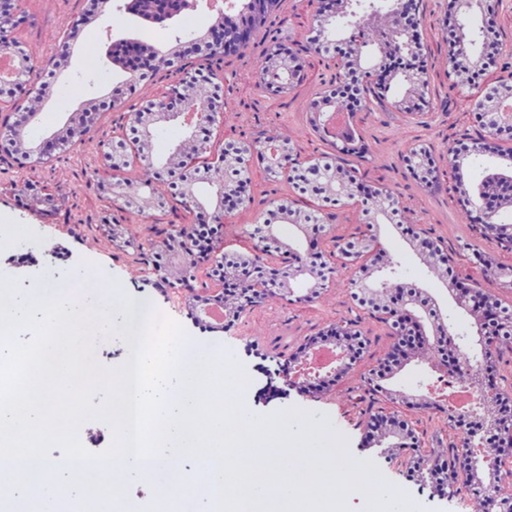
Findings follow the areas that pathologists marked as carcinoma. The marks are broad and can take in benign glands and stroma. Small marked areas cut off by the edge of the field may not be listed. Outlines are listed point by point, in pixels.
H&E section of a prostate core biopsy.
Adenocarcinoma, Gleason pattern 3 in about 80% and pattern 4 in under 5% of the tissue.
Pattern 3:
0,0 0,157 28,220 49,227 62,216 47,164 124,107 122,126 98,141 104,171 94,187 107,200 88,218 88,233 110,256 137,262 151,248 156,279 191,293 188,310 205,335 236,332 263,301 292,307 322,299 334,276 347,272 347,315 292,353 287,387 303,396 328,391 358,368 374,330 394,335 400,344 359,373 379,413 356,443 389,461 419,447 418,430 397,410 423,407 451,425 438,430 416,473 423,490 443,502 454,496 455,456 468,500 481,511 511,511 511,494 500,490 511,471 511,411 500,383 511,348 511,266 449,231 411,228 413,205 443,194 424,138 387,179 366,177 373,154 363,151 358,127 364,103 408,125 437,109 424,35 429,0 77,0 36,53 19,34 15,0
511,0 505,0 506,31 501,0 440,1 438,48 443,58 439,75 442,84 452,94 476,96 484,92 504,68 509,58 509,52 505,55 508,40 511,50
Pattern 4:
506,80 474,108 474,131 448,159 447,180 457,207 491,237 511,246 511,220 503,219 503,211 511,210 511,80